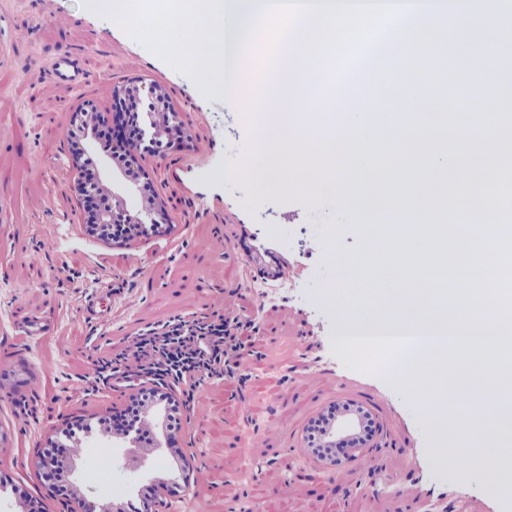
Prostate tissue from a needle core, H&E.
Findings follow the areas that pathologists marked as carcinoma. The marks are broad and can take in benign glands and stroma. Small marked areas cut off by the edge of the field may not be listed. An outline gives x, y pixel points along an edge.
Benign prostatic tissue; no carcinoma.